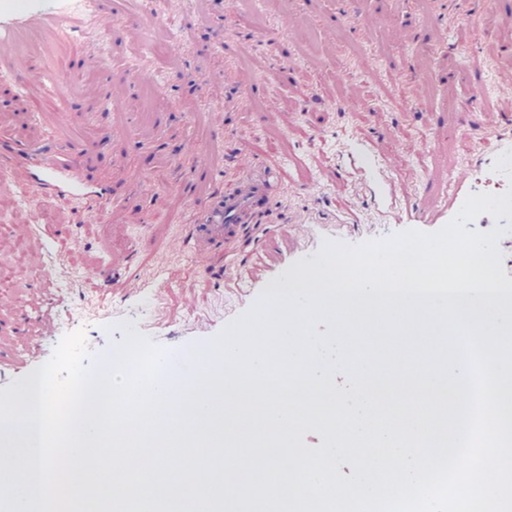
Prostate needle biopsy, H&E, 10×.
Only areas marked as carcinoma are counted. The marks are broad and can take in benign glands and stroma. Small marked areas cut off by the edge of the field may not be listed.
No carcinoma. Benign prostate.